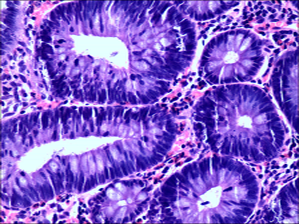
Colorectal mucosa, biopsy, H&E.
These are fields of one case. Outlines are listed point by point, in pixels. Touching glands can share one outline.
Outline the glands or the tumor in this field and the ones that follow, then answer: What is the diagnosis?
Glands in the picture above:
18,0 2,0 0,2 0,54 4,53 5,45 13,39 12,26
179,128 156,106 70,106 0,122 0,198 28,206 164,158
41,27 52,92 80,101 146,103 167,91 196,45 192,24 166,0 58,5
150,186 141,179 116,181 107,185 89,200 95,220 99,223 126,223 147,206 147,190
255,177 239,161 220,156 188,163 155,191 145,223 244,223 256,202
175,3 184,13 197,20 205,20 236,5 239,0 175,0
208,89 194,106 194,129 200,139 206,135 213,151 257,162 277,156 283,128 276,107 263,91 244,84
252,33 234,28 213,37 203,50 199,74 214,83 249,80 263,58 259,51 260,41
298,178 293,184 285,185 268,205 257,212 251,223 298,223
298,48 281,56 270,78 282,112 298,133
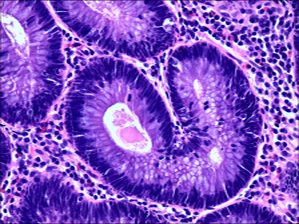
Glands in the picture above:
0,0 0,116 30,123 45,114 62,87 60,29 41,0
0,131 0,181 4,175 6,164 9,161 9,143
20,210 23,223 158,223 134,204 89,202 72,186 47,179 30,188
51,0 79,36 137,57 171,45 171,14 162,0
214,46 181,46 168,61 171,101 189,135 178,146 160,97 131,64 109,57 86,66 66,104 76,152 116,189 199,208 245,187 262,121 244,74
280,220 264,208 260,209 254,204 241,202 230,205 220,214 216,212 208,214 195,223 280,223
Low-grade dysplasia (intraepithelial neoplasia).